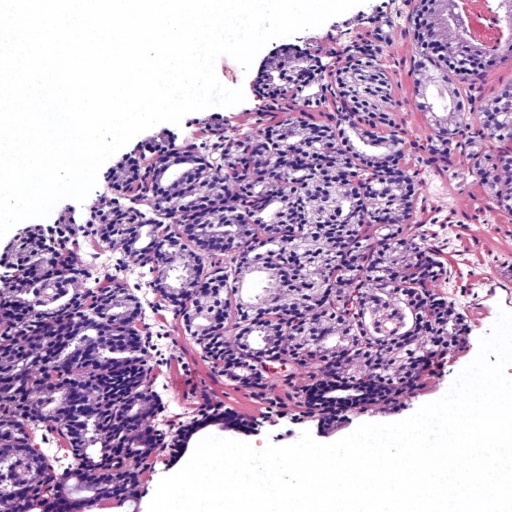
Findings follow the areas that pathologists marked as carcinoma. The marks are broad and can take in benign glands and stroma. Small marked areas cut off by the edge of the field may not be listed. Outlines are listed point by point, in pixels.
Prostate tissue from a needle core, H&E.
Diagnosis: adenocarcinoma of the prostate
Gleason pattern 4: about 65% of the tissue
Cribriform pattern: absent.
Pattern 4:
(369, 50) (272, 50) (250, 104) (160, 150) (91, 231) (40, 225) (8, 245) (1, 268) (18, 271) (0, 295) (10, 317) (0, 413) (54, 425) (75, 463) (97, 472) (55, 478) (26, 427) (0, 419) (0, 511) (80, 511) (139, 488) (161, 405) (136, 283) (168, 301) (212, 384) (256, 386) (268, 365) (308, 363) (330, 381) (402, 393) (449, 360) (469, 310) (425, 293) (430, 260) (408, 240) (421, 197) (400, 165) (410, 143) (394, 79)